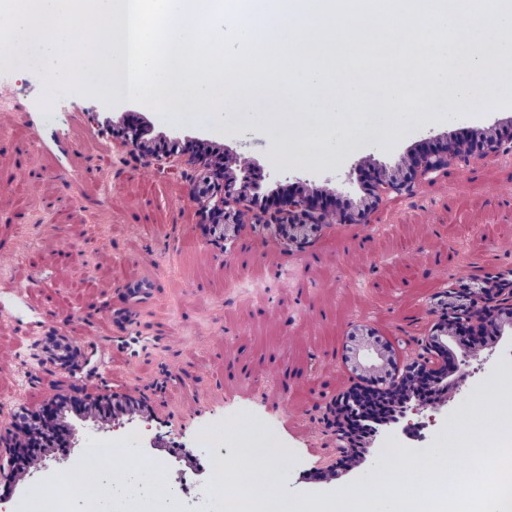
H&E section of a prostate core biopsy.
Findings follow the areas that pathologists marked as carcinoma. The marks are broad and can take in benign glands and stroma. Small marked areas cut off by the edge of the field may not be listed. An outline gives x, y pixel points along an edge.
No carcinoma. Benign prostate.